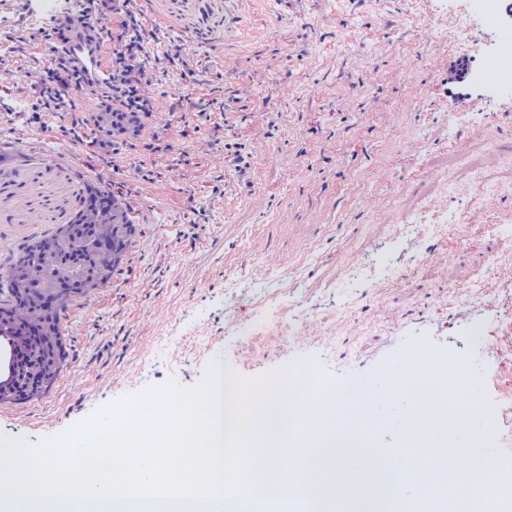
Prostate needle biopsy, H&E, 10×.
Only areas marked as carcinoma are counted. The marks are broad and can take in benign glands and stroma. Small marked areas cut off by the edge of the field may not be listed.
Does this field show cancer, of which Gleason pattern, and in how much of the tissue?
Yes: prostatic adenocarcinoma, Gleason pattern 3.
Pattern 3 in about 20% of the tissue.